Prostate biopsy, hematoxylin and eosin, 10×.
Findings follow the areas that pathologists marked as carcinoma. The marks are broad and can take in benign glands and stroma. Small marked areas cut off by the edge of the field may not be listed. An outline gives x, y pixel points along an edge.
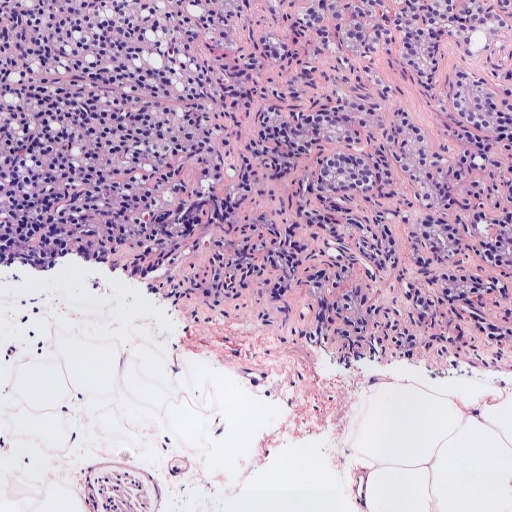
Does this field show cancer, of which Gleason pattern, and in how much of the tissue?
Yes: prostatic adenocarcinoma, Gleason pattern 4.
Pattern 4 in about 85% of the tissue.
Pattern 4:
(0, 0) (4, 254) (142, 254) (336, 358) (511, 366) (511, 0)